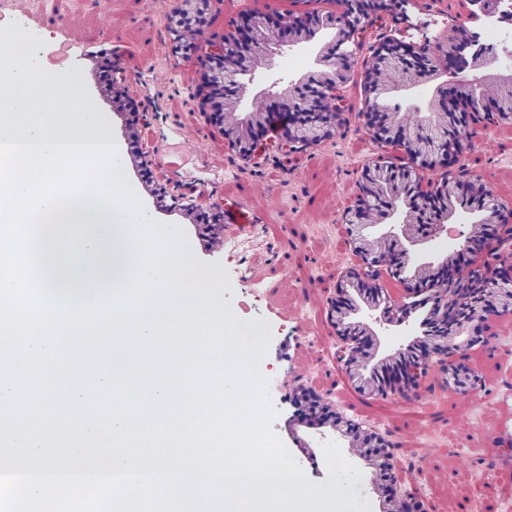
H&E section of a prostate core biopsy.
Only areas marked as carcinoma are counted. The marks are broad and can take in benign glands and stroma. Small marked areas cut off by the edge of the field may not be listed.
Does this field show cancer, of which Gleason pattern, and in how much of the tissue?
No carcinoma. Benign prostate.